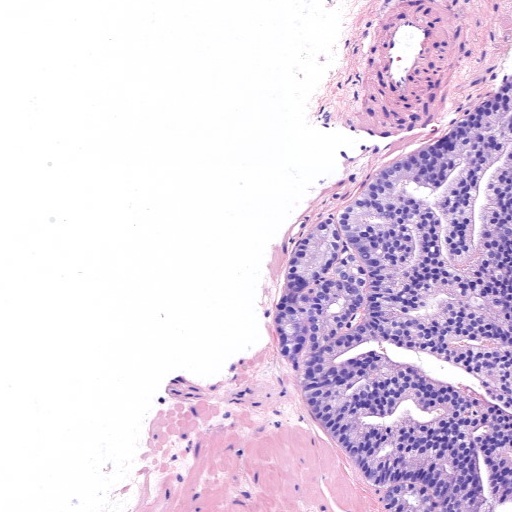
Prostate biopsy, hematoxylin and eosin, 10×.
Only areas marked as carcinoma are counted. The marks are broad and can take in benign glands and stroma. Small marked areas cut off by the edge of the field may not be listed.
Diagnosis: prostatic adenocarcinoma
Gleason pattern 4: about 55% of the tissue
Cribriform glands are present.